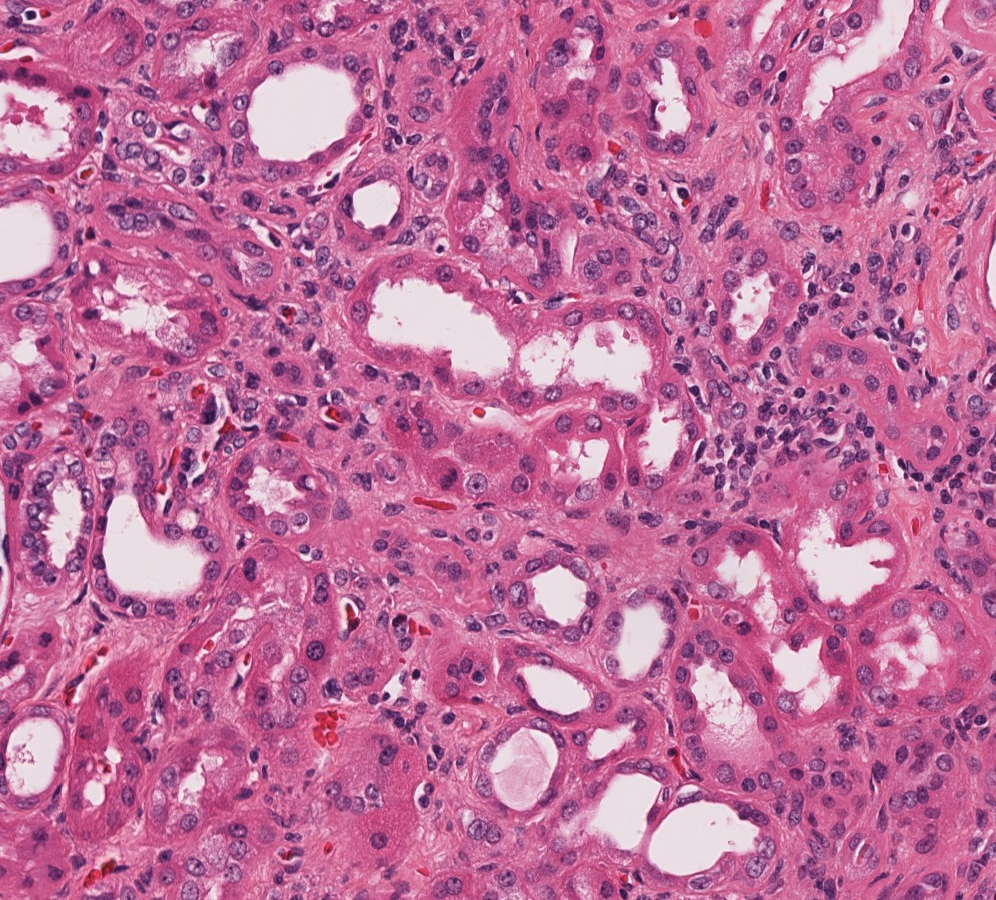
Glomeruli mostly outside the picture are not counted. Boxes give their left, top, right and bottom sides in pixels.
Section of human kidney stained with hematoxylin and eosin.
No whole glomerulus in this field.